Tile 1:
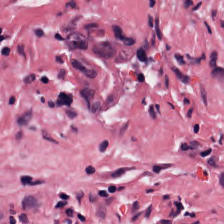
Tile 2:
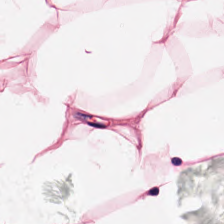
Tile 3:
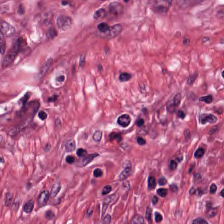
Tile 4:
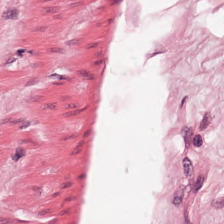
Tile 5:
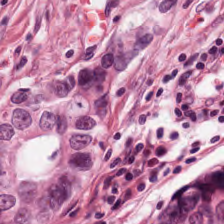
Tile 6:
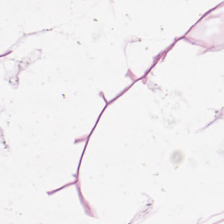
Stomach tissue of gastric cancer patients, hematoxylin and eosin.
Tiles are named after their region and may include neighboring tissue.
Tile 1: stroma.
Tile 2: adipose tissue.
Tile 3: stroma.
Tile 4: muscle.
Tile 5: tumor epithelium.
Tile 6: adipose tissue.